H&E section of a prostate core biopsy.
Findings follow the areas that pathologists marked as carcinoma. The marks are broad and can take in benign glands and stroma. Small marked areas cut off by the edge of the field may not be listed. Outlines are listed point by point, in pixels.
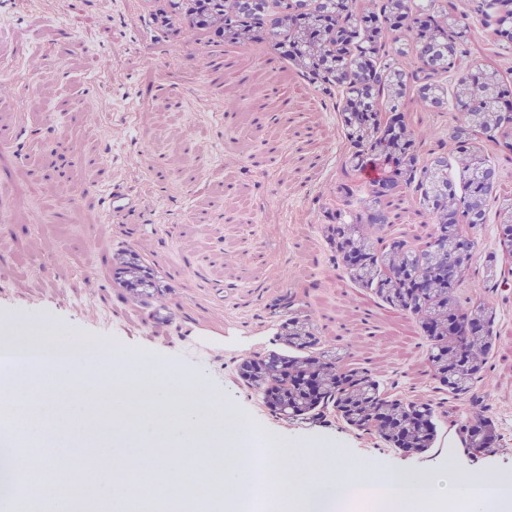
Adenocarcinoma, Gleason pattern 4 in about 55% of the tissue.
No cribriform glands.
Pattern 4:
(101, 238) (92, 248) (90, 258) (111, 304) (99, 312) (89, 312) (89, 317) (198, 339) (198, 326) (189, 319) (181, 288) (153, 248) (124, 235)
(147, 1) (158, 51) (253, 47) (318, 97) (343, 156) (305, 193) (301, 239) (422, 347) (407, 374) (332, 354) (309, 297) (263, 288) (265, 344) (225, 354) (244, 390) (370, 449) (439, 458) (452, 423) (510, 457) (511, 0)